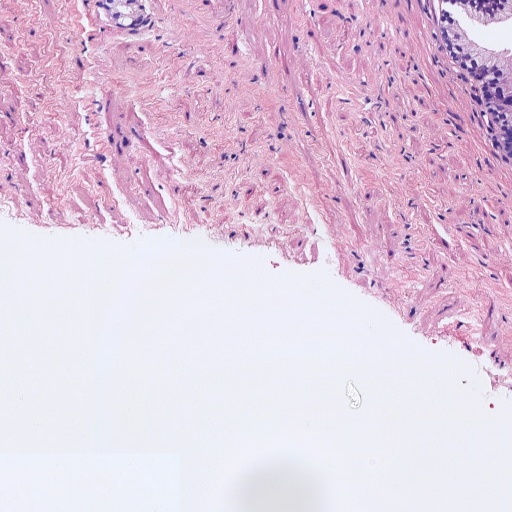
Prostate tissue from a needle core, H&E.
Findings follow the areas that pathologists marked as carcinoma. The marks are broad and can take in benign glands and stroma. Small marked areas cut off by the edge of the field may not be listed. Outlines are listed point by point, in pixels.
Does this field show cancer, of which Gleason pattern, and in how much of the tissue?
Benign prostatic tissue; no carcinoma.